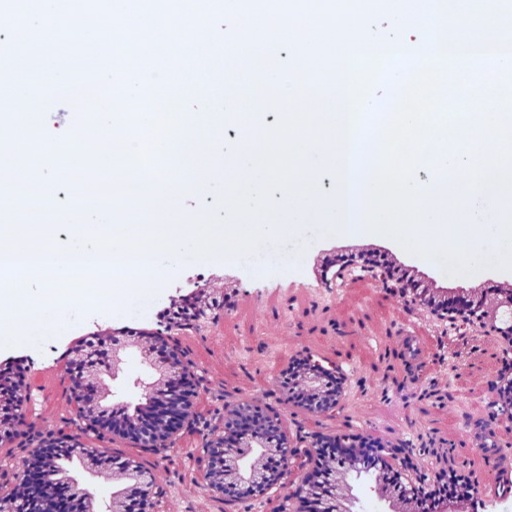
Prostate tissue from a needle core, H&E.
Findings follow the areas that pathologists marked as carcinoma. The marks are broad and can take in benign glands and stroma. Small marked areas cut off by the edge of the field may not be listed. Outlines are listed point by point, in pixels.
Benign prostatic tissue; no carcinoma.